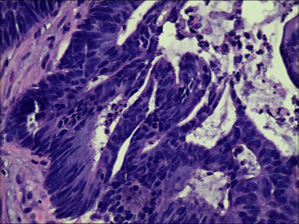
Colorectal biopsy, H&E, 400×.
Impression: adenocarcinoma.